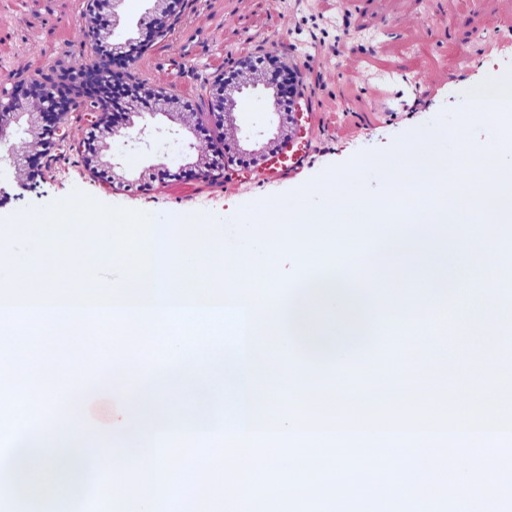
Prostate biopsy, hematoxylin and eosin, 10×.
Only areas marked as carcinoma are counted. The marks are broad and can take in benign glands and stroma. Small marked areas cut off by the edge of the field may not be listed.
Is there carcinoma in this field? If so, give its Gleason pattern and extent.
No carcinoma. Benign prostate.